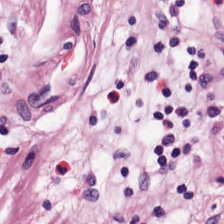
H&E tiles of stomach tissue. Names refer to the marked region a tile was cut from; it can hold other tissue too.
Stroma.
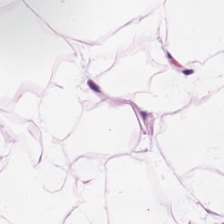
Adipose tissue.